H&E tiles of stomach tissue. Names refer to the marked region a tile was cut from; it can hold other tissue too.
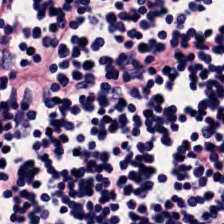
Tissue class: lymphocyte aggregate.